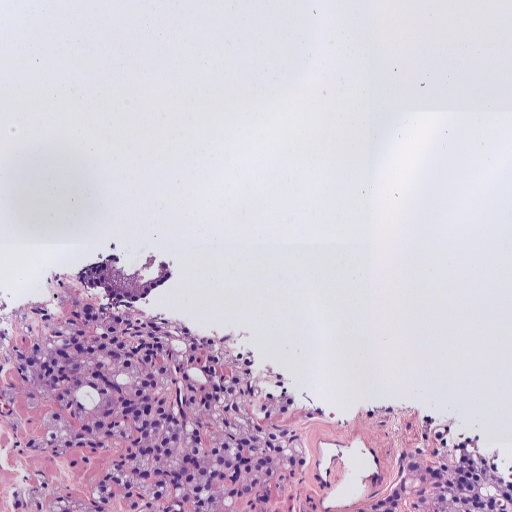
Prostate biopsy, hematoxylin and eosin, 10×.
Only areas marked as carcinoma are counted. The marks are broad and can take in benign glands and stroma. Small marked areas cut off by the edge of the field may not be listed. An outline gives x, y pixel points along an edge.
Diagnosis: adenocarcinoma
Gleason pattern 4: about 75% of the tissue
Pattern 4:
(22, 313) (0, 360) (0, 422) (41, 399) (42, 430) (17, 437) (30, 471) (7, 490) (11, 511) (275, 511) (277, 488) (304, 471) (304, 439) (281, 422) (286, 397) (223, 347) (140, 312) (141, 274) (96, 261) (67, 317) (43, 305)
(369, 504) (369, 511) (511, 511) (511, 496) (493, 470) (468, 449) (460, 449) (448, 460) (429, 448) (408, 444) (389, 482)